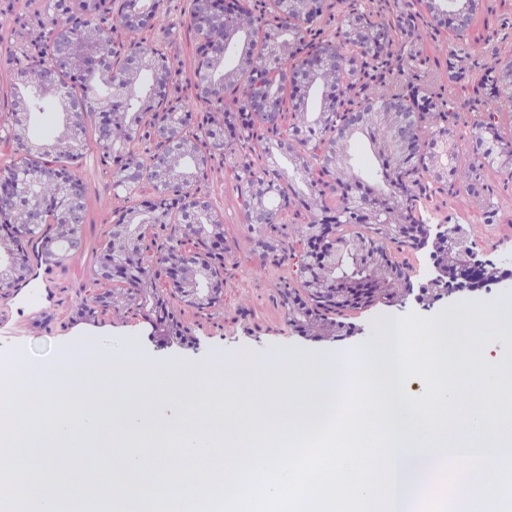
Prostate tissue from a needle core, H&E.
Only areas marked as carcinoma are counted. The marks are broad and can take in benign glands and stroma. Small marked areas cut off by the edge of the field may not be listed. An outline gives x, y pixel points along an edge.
Diagnosis: adenocarcinoma
Gleason pattern 4: nearly all of the tissue
Pattern 4:
0,0 0,326 155,298 186,343 313,340 311,309 479,287 460,222 511,215 511,0